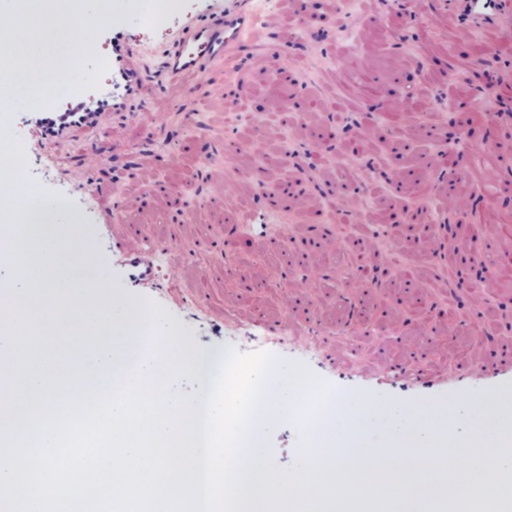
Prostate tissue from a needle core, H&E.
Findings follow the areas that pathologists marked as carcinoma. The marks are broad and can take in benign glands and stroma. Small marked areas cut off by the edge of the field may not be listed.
No carcinoma. Benign prostate.